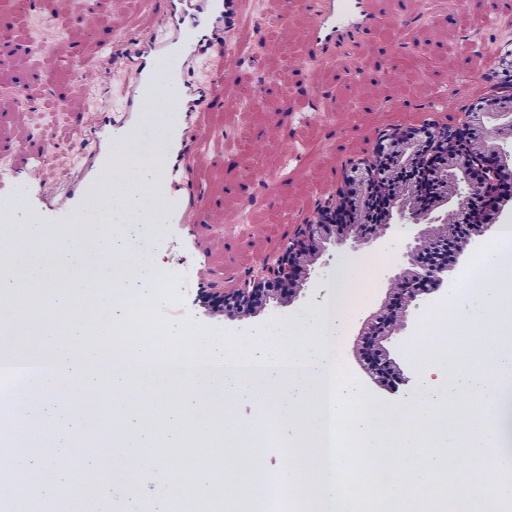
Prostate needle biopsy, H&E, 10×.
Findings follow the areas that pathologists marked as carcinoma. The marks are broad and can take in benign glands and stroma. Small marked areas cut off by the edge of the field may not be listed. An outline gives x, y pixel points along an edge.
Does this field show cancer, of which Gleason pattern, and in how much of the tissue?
No carcinoma. Benign prostate.